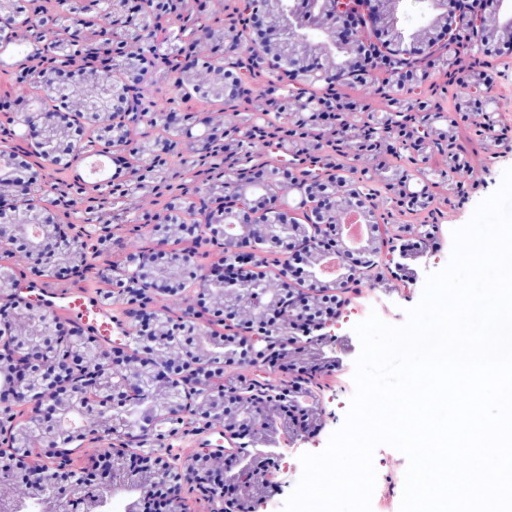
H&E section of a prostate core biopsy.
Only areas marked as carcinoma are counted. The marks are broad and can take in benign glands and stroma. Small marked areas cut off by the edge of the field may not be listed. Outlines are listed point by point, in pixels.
Diagnosis: adenocarcinoma of the prostate
Gleason pattern 4: nearly all of the tissue
Pattern 4:
(506, 0) (0, 0) (0, 511) (238, 505) (319, 332) (481, 152)